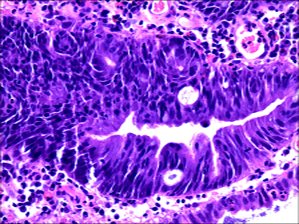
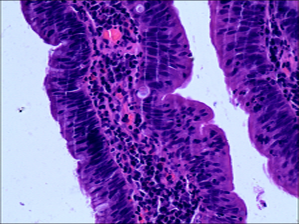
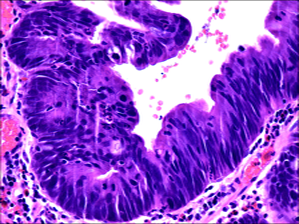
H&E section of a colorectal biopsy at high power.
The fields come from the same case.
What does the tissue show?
High-grade intraepithelial neoplasia.